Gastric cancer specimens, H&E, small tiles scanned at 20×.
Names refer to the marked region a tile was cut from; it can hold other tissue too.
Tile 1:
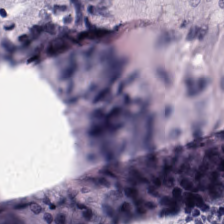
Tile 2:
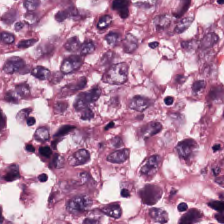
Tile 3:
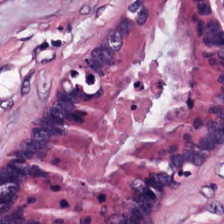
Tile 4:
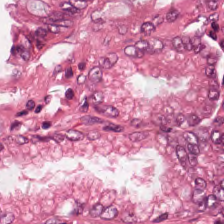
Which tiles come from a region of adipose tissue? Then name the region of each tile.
None of them.
Tile 1: mucin.
Tile 2: tumor epithelium.
Tile 3: tumor epithelium.
Tile 4: tumor epithelium.